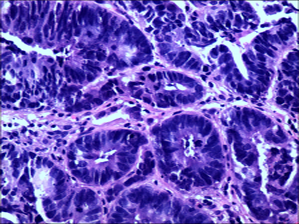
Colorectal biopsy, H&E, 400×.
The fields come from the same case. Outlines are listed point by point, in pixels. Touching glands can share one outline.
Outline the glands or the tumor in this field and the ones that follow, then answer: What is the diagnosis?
Tumor epithelium in the picture above:
(0, 0) (2, 107) (80, 111) (116, 93) (168, 107) (201, 96) (200, 85) (159, 66) (146, 37) (84, 0)
(0, 138) (0, 223) (99, 223) (93, 191) (75, 192) (67, 175) (46, 158) (28, 151) (17, 157) (12, 144)
(224, 176) (215, 129) (207, 118) (197, 115) (175, 116) (143, 131) (89, 133) (66, 147) (74, 175) (88, 185) (99, 186) (109, 201) (131, 183) (143, 180) (153, 167) (166, 181) (185, 189)
(108, 223) (213, 223) (200, 208) (189, 207) (179, 198) (172, 197) (168, 192) (160, 193) (148, 186) (140, 186) (129, 191) (119, 200) (115, 212)
(123, 0) (152, 21) (146, 29) (154, 36) (159, 52) (166, 53) (172, 63) (197, 71) (202, 69) (215, 79) (223, 79) (228, 88) (243, 96) (250, 94) (251, 100) (259, 104) (264, 100) (272, 75) (264, 64) (265, 58) (272, 55) (274, 43) (285, 44) (295, 30) (289, 18) (281, 18) (274, 30) (258, 34) (255, 46) (243, 54) (251, 77) (248, 81) (237, 69) (226, 46) (216, 46) (209, 52) (210, 65) (203, 63) (190, 47) (213, 42) (215, 31) (222, 30) (222, 35) (233, 41) (235, 34) (248, 25) (255, 28) (259, 19) (245, 0) (185, 0) (191, 21) (188, 26) (181, 8) (170, 0)
(224, 111) (237, 183) (250, 213) (261, 223) (285, 223) (298, 210) (298, 156) (289, 155) (280, 127) (259, 110)
(296, 49) (283, 59) (282, 66) (278, 71) (280, 82) (277, 87) (277, 102) (291, 114) (298, 113) (298, 50)
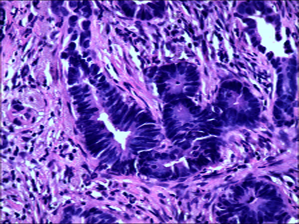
Tumor epithelium in the picture above:
(51, 0) (52, 11) (69, 18) (71, 42) (61, 56) (69, 60) (69, 91) (74, 97) (77, 127) (85, 134) (95, 156) (102, 151) (99, 159) (113, 174) (138, 172) (162, 180) (195, 175) (221, 160) (218, 135) (222, 127) (237, 124) (251, 129) (258, 125) (260, 106) (236, 80) (225, 81) (204, 109) (190, 99) (200, 87) (196, 67) (181, 61) (143, 70) (144, 81) (156, 84) (163, 102) (165, 133) (160, 133) (149, 110) (136, 103) (128, 107) (97, 73) (98, 67) (84, 60) (91, 13) (88, 0)
(59, 223) (115, 223) (114, 217) (95, 208) (84, 211) (72, 206) (64, 209)
(116, 0) (122, 13) (128, 16) (149, 19) (153, 16) (162, 17) (164, 13) (163, 0)
(212, 206) (218, 223) (287, 223) (289, 219) (274, 187) (250, 174) (229, 187)
(237, 0) (237, 11) (234, 14) (247, 25) (244, 29) (253, 45) (267, 56) (278, 73) (278, 96) (274, 103) (273, 120) (277, 126) (291, 125) (294, 122) (292, 109) (298, 63) (291, 52) (279, 16) (272, 10) (269, 0)
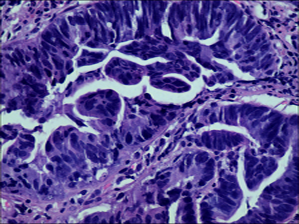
Tumor epithelium in the picture above:
(233, 0) (98, 0) (0, 52) (0, 188) (52, 193) (208, 86) (269, 75) (278, 58)
(298, 115) (222, 106) (170, 167) (85, 223) (298, 223)
Colorectal adenocarcinoma.